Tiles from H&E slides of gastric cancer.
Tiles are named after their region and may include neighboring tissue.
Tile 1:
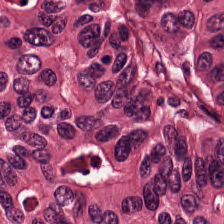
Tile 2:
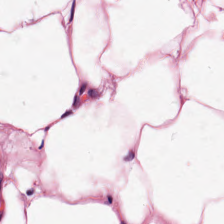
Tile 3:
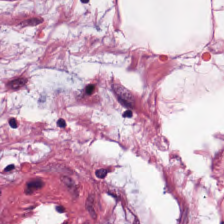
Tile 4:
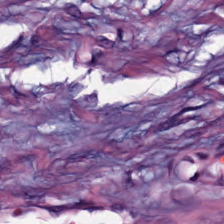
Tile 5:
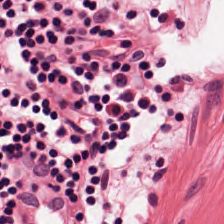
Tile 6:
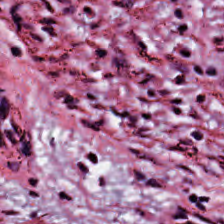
Tile 1: tumor epithelium.
Tile 2: adipose tissue.
Tile 3: mucus.
Tile 4: mucus.
Tile 5: lymphocyte aggregate.
Tile 6: stroma.